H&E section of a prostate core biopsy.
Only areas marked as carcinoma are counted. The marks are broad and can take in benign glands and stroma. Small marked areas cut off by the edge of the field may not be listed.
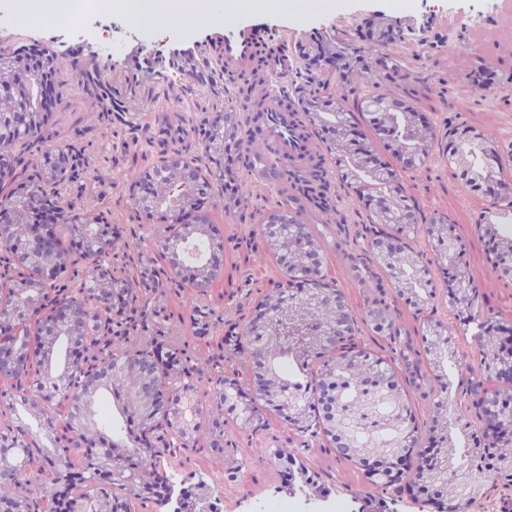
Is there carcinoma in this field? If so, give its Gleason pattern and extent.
Yes: adenocarcinoma of the prostate, Gleason patterns 4 and 3.
Pattern 4 in about 90% and pattern 3 in under 5% of the tissue.
Cribriform pattern: absent.